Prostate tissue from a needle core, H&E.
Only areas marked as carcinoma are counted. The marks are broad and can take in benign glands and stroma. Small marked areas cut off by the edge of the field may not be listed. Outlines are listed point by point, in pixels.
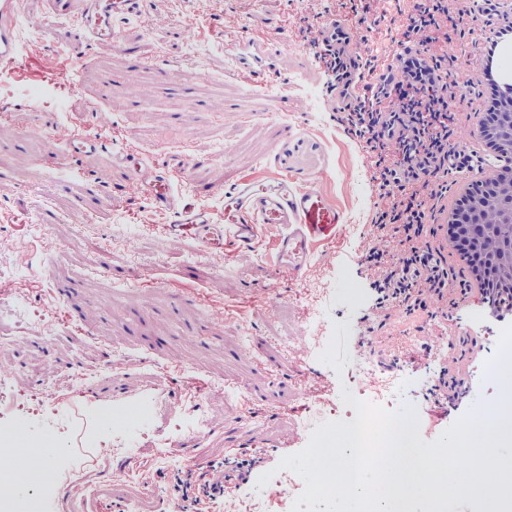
No carcinoma. Benign prostate.